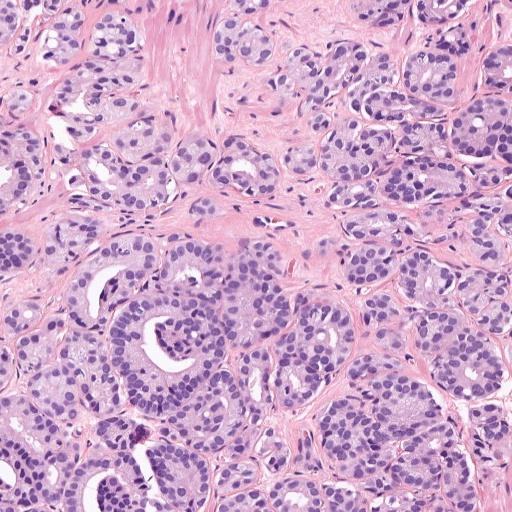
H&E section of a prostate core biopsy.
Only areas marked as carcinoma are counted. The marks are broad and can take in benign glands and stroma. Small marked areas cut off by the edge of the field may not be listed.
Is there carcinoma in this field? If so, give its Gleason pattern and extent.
Yes: adenocarcinoma, Gleason patterns 4 and 3.
Pattern 4 in about 40% and pattern 3 in under 5% of the tissue.
Cribriform pattern: absent.